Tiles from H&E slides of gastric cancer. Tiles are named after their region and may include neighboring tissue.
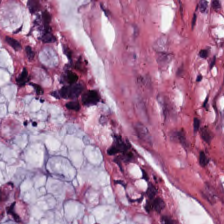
Tumor epithelium.
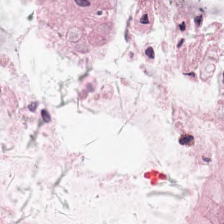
Mucus.
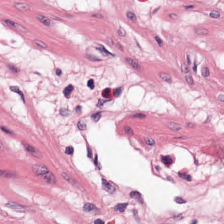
Muscle.
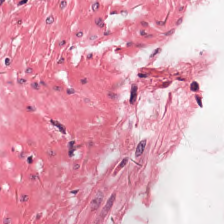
Muscle.
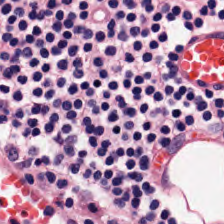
Lymphocyte aggregate.
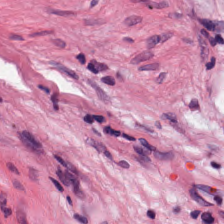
Stroma.
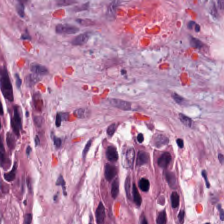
Stroma.
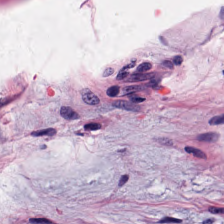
Mucus.